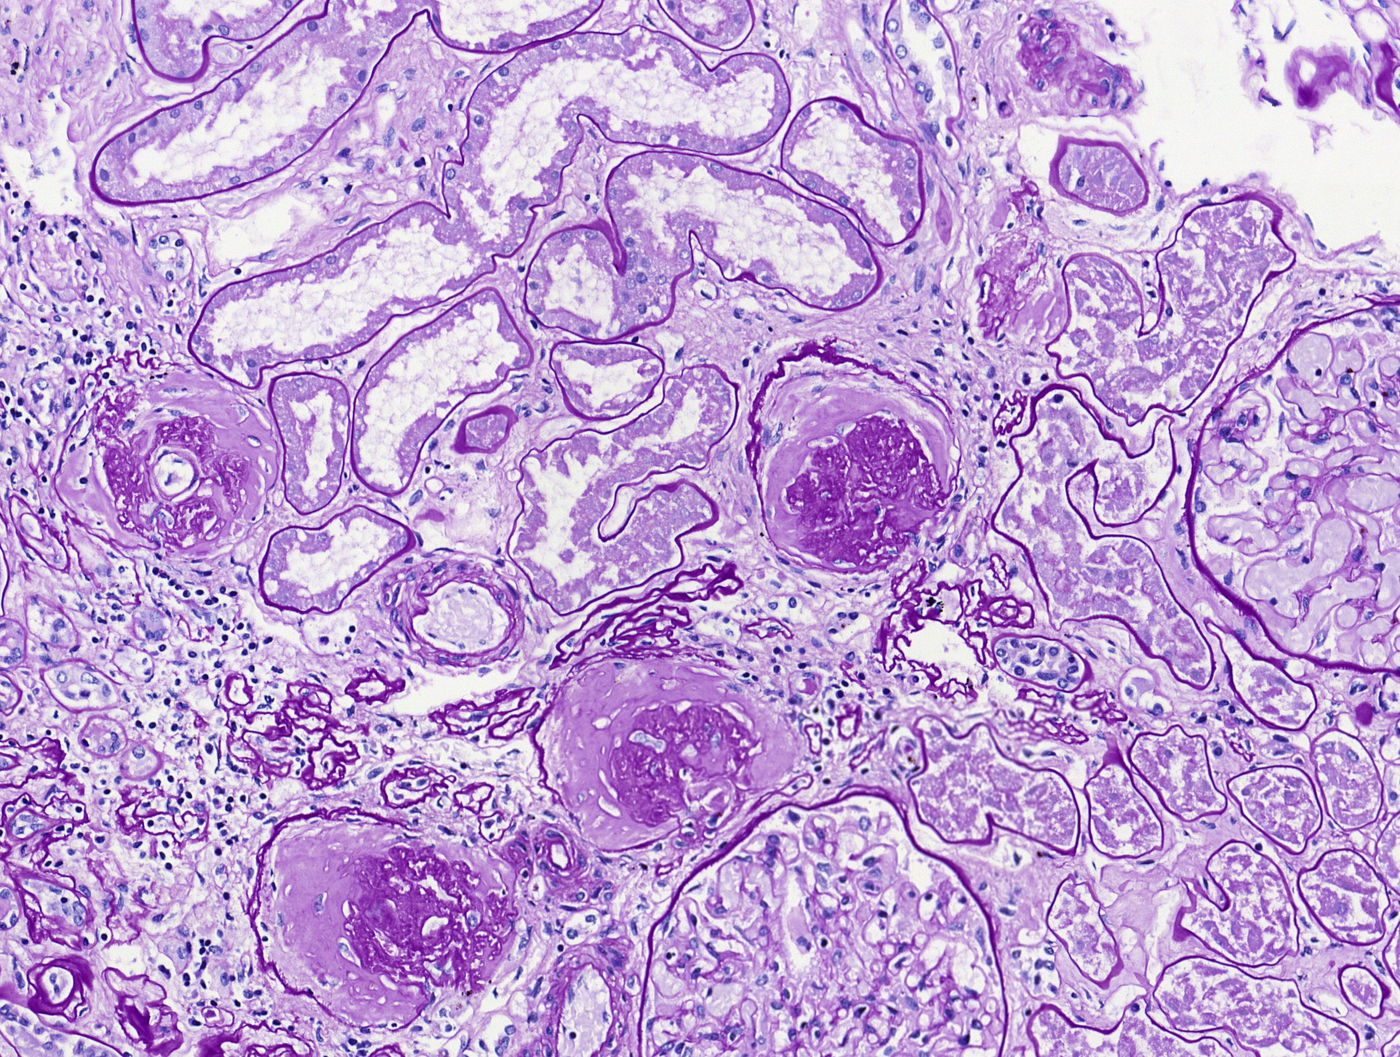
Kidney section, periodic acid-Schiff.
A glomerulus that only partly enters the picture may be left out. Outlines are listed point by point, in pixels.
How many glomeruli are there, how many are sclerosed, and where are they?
6 glomeruli: 2 non-sclerosed and 4 sclerotic.
Sclerotic:
- 74,415 60,444 66,469 87,509 111,532 175,552 212,554 270,520 282,460 280,418 255,393 150,383
- 259,862 280,948 352,1005 440,983 514,940 480,859 399,817 322,805
- 540,707 567,790 643,834 729,817 783,745 730,674 649,639 602,649
- 836,372 766,427 731,507 791,569 878,577 948,526 952,438
Non-sclerosed:
- 995,898 925,818 854,797 658,853 640,1056 991,1056 (cut by the edge)
- 1399,314 1336,320 1214,435 1199,538 1240,633 1337,660 1399,658 (cut by the edge)